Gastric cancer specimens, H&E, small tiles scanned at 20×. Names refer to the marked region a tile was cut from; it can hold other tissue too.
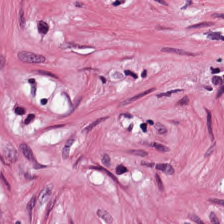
Stroma.
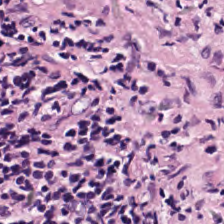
Lymphocyte aggregate.
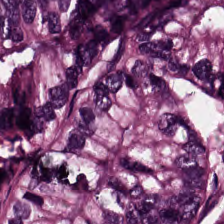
Tumor epithelium.
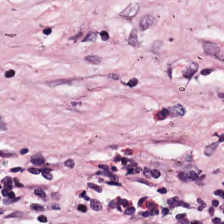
Stroma.